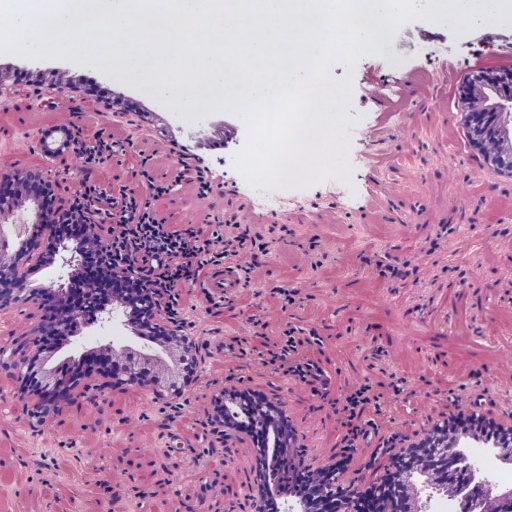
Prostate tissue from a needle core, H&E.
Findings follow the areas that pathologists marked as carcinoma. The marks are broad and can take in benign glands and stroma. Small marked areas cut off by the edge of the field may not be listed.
Benign prostatic tissue; no carcinoma.